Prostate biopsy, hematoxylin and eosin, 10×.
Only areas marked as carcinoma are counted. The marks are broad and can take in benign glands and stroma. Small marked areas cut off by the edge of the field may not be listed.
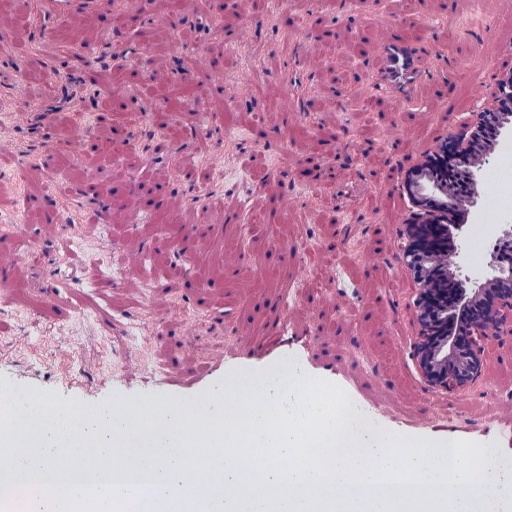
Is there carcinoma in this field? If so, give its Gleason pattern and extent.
No carcinoma. Benign prostate.